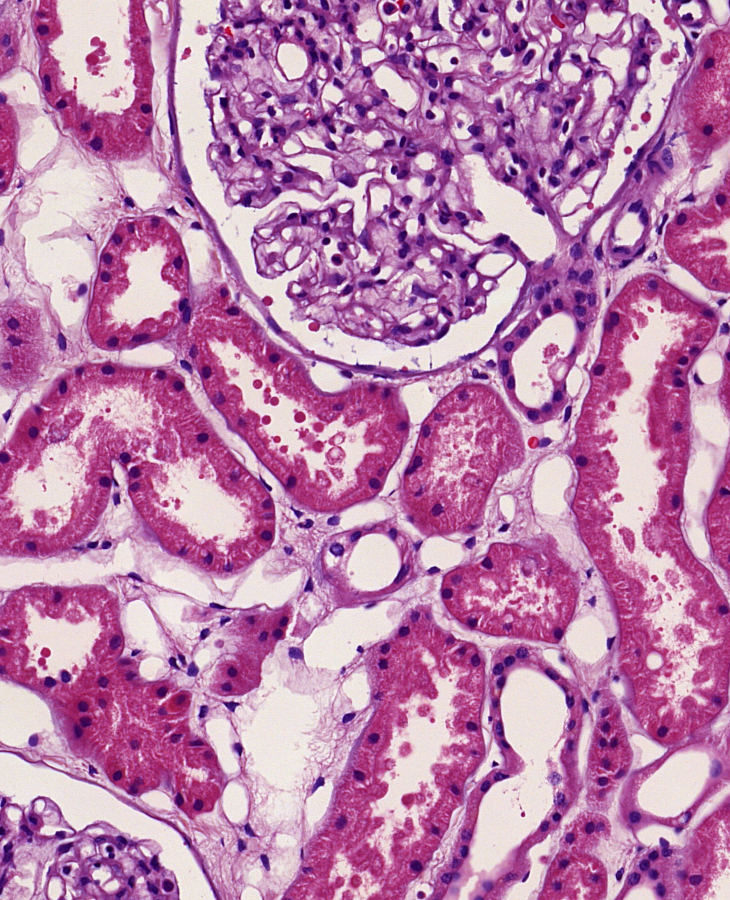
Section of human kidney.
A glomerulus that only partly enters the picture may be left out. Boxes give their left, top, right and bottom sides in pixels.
One non-sclerosed glomerulus.
Non-sclerosed:
- left=152, top=0, right=683, bottom=400 (cut by the edge)